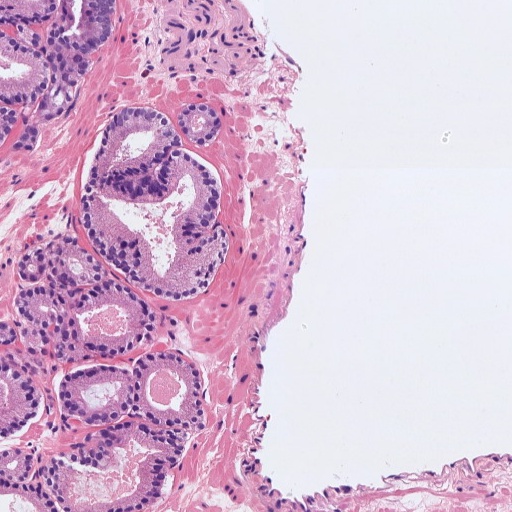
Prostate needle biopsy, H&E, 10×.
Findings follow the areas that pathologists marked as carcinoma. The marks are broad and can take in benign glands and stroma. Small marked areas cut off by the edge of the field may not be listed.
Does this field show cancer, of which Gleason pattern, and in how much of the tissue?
Yes: adenocarcinoma, Gleason pattern 3.
Pattern 3 in about 65% of the tissue.